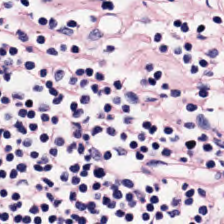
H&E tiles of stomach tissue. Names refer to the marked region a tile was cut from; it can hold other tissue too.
Lymphocyte aggregate.
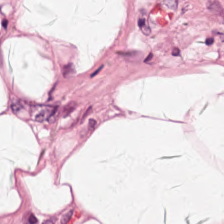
Adipose tissue.
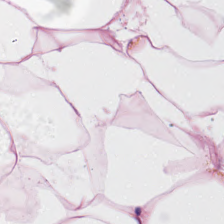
Adipose tissue.
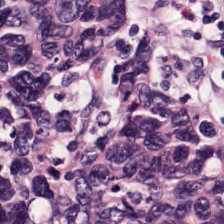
Tumor epithelium.
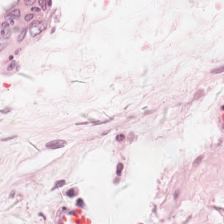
Mucus.
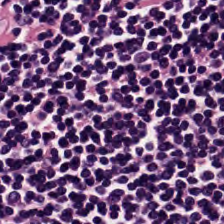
Lymphocyte aggregate.